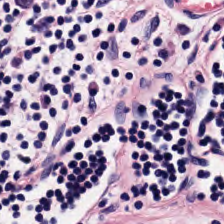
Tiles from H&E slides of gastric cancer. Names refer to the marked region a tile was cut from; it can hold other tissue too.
Lymphocyte aggregate.
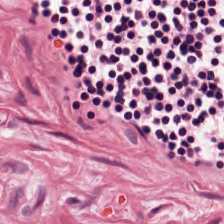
Lymphocyte aggregate.
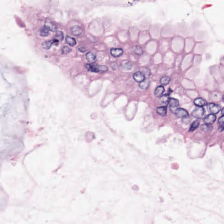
Mucin.
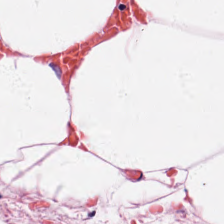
Adipose tissue.
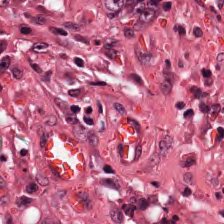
Stroma.
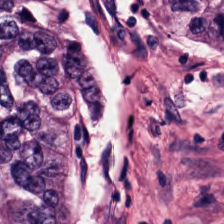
Tumor epithelium.